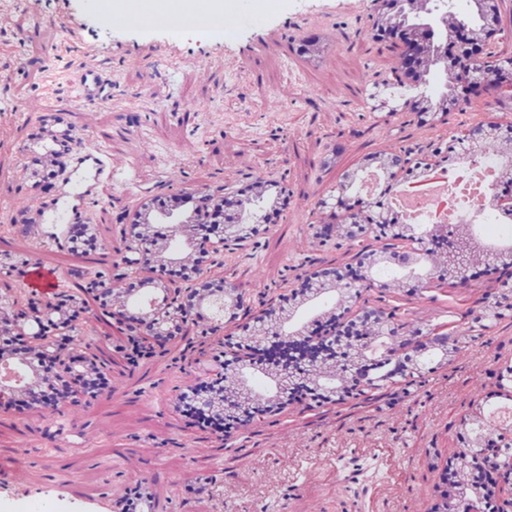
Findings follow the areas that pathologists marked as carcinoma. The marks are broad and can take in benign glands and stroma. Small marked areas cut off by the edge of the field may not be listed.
Prostate needle biopsy, H&E, 10×.
Prostatic adenocarcinoma, Gleason pattern 4 in about 80% of the tissue.